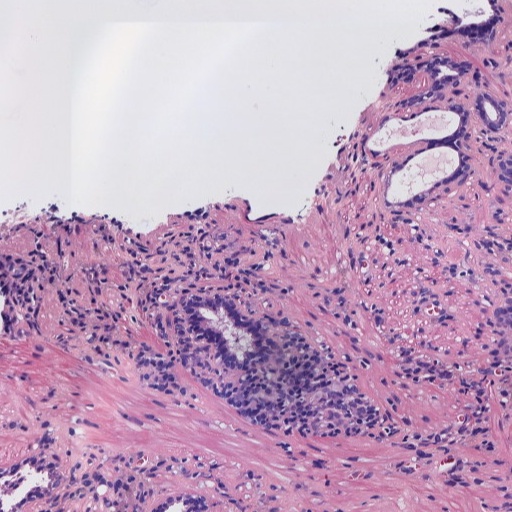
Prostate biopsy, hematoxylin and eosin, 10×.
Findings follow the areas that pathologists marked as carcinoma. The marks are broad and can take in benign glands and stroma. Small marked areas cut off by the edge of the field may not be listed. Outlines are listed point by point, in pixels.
No carcinoma. Benign prostate.